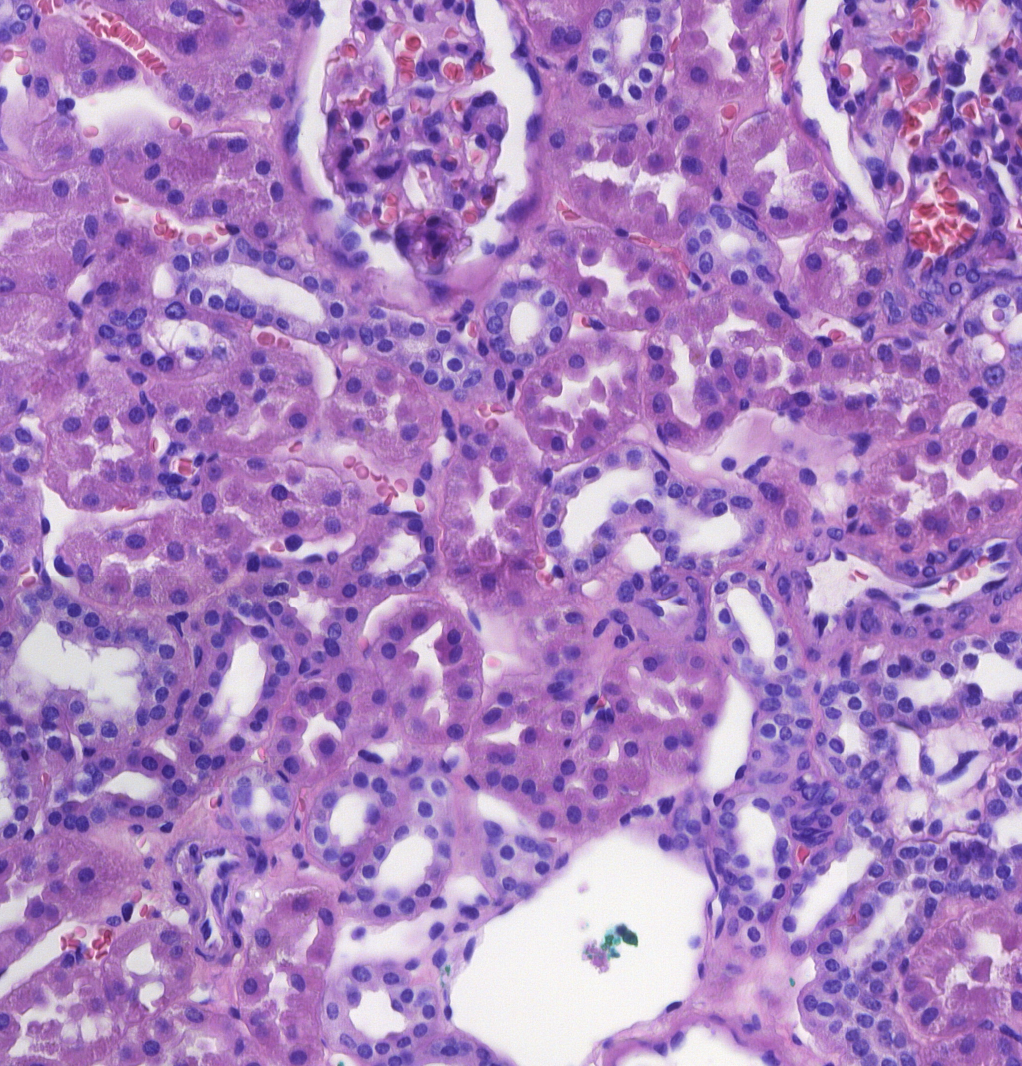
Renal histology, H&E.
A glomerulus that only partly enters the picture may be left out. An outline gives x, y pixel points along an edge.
Normal glomerulus: 299,0 277,177 303,237 345,287 403,316 470,305 535,191 548,60 526,0 (cut by the edge)
Normal glomerulus: 803,0 788,82 826,205 923,292 1021,295 1021,0 (cut by the edge)
2 glomeruli, none sclerosed.